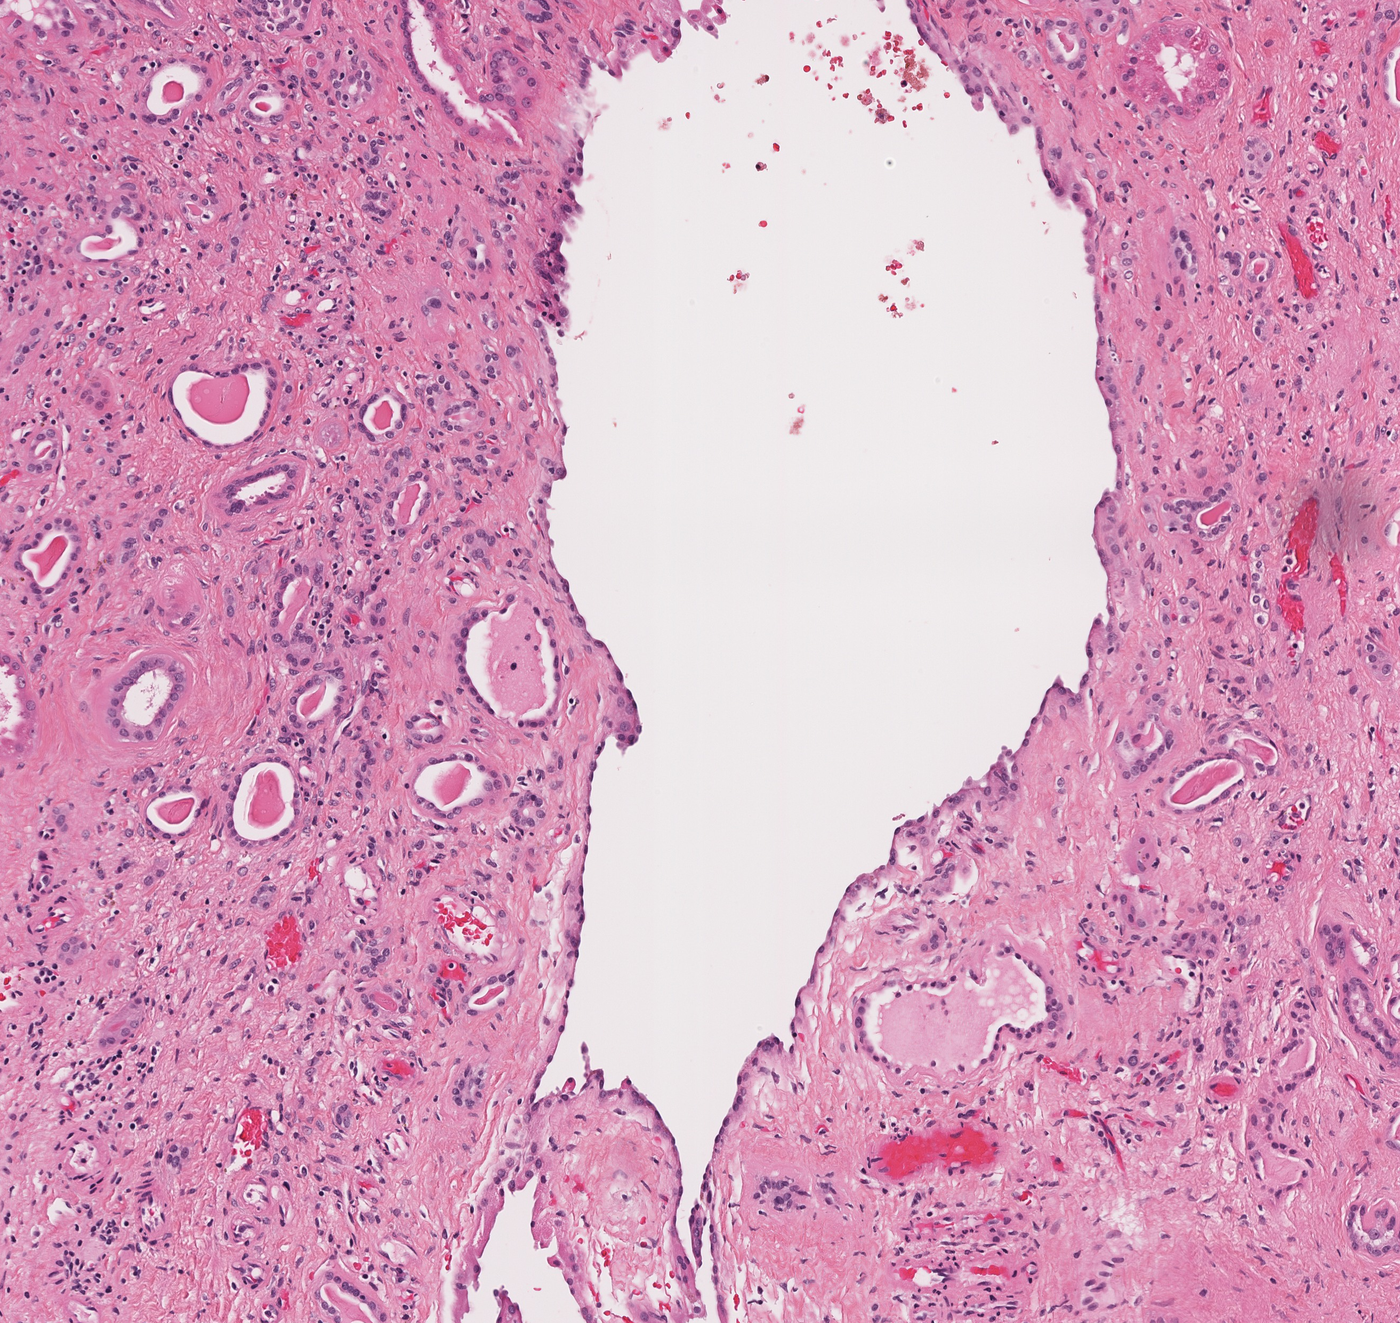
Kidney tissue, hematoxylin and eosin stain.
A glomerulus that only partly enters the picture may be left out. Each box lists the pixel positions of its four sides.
This field holds no glomerulus.